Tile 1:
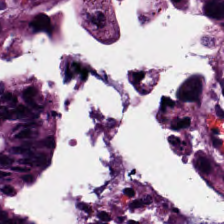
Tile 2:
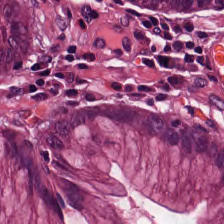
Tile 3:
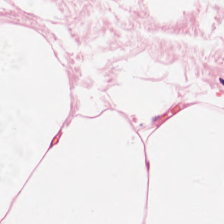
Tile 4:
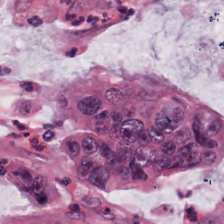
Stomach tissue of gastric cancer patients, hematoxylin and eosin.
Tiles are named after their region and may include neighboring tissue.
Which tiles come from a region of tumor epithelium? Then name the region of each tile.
Tiles 1 and 4.
Tile 1: tumor epithelium.
Tile 2: normal gastric mucosa.
Tile 3: adipose tissue.
Tile 4: tumor epithelium.